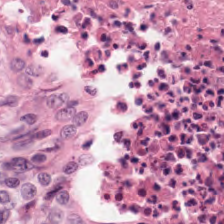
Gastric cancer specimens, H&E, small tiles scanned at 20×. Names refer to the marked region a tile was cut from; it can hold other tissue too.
Tissue type: debris.